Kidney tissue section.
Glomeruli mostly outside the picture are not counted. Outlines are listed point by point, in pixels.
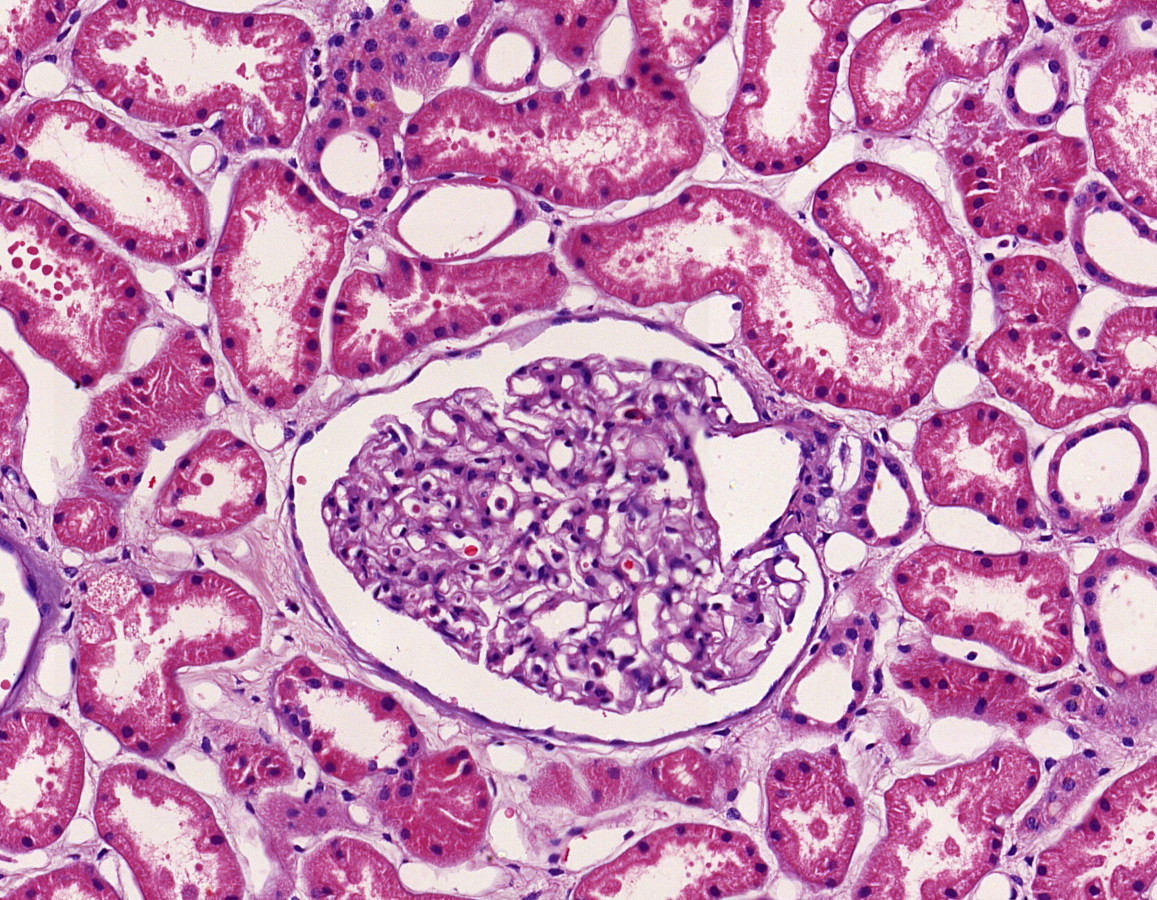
Non-sclerosed glomerulus: 283,433 270,544 324,639 411,715 514,753 737,737 821,661 864,559 853,476 793,383 694,324 585,305 368,361
One non-sclerosed glomerulus.